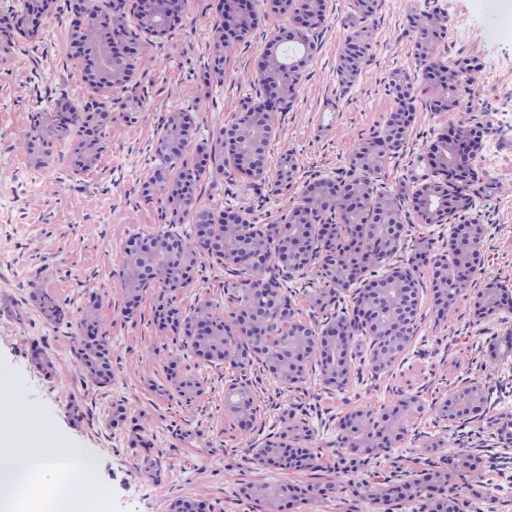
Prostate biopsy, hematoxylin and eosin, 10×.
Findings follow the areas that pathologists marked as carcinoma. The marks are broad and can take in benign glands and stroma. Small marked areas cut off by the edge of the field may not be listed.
Diagnosis: adenocarcinoma
Gleason pattern 4: nearly all of the tissue
No cribriform glands.